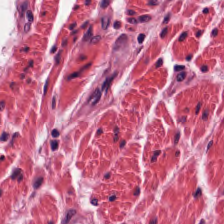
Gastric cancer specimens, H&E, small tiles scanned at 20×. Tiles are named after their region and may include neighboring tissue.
Region of muscle.
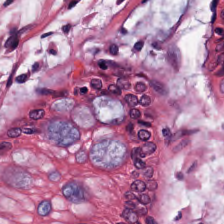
Region of normal mucosa.
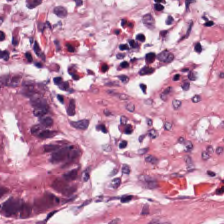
Region of normal mucosa.
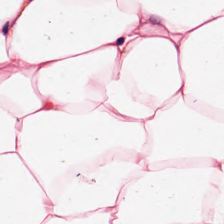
Region of adipose tissue.